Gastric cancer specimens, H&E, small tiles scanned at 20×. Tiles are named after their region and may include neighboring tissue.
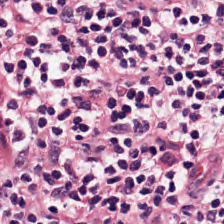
Region of lymphocyte aggregate.
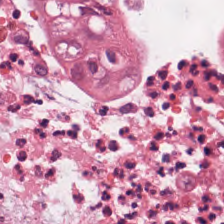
Region of debris.
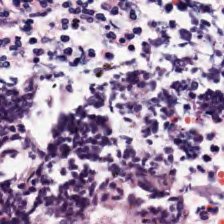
Region of lymphocyte aggregate.
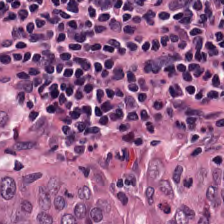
Region of lymphocyte aggregate.